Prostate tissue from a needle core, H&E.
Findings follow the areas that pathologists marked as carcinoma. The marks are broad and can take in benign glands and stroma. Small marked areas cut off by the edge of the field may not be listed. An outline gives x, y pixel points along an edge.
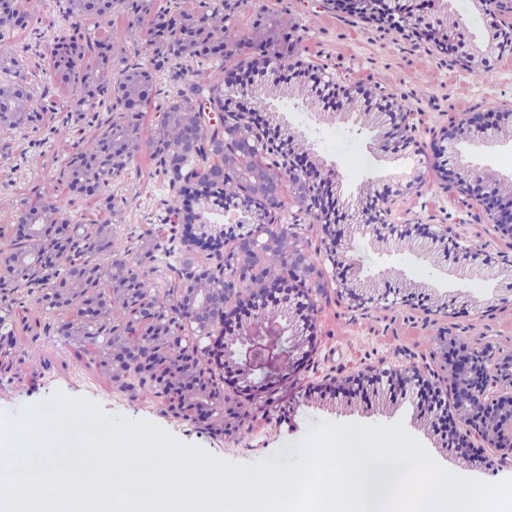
Adenocarcinoma of the prostate, Gleason pattern 4 in about 45% of the tissue.
Cribriform pattern: absent.
Pattern 4:
(0, 0) (0, 383) (38, 388) (23, 344) (41, 340) (16, 299) (31, 290) (37, 311) (76, 305) (56, 342) (99, 349) (97, 375) (129, 404) (162, 401) (214, 430) (207, 324) (237, 287) (271, 285) (264, 261) (278, 259) (318, 303) (334, 299) (320, 214) (290, 162) (209, 107) (224, 69) (292, 44) (303, 15) (273, 0)